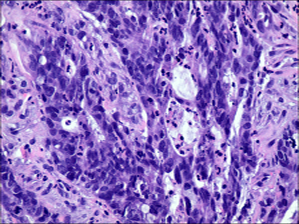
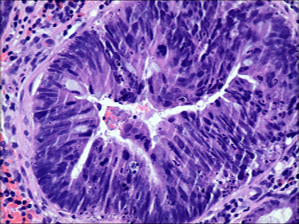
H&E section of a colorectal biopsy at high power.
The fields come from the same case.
The findings are those of adenocarcinoma.